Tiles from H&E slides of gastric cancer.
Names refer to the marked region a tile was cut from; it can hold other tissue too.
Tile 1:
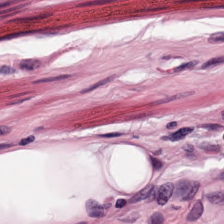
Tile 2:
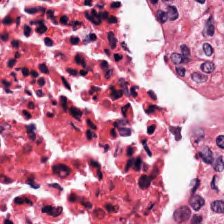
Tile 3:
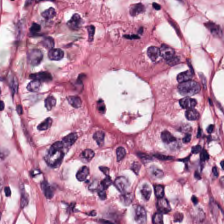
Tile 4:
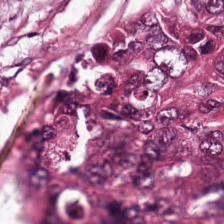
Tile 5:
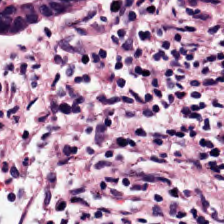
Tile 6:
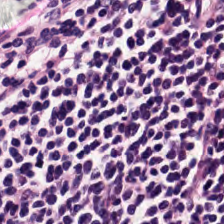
Tile 1: smooth muscle.
Tile 2: debris.
Tile 3: tumor epithelium.
Tile 4: tumor epithelium.
Tile 5: lymphocyte aggregate.
Tile 6: lymphocyte aggregate.